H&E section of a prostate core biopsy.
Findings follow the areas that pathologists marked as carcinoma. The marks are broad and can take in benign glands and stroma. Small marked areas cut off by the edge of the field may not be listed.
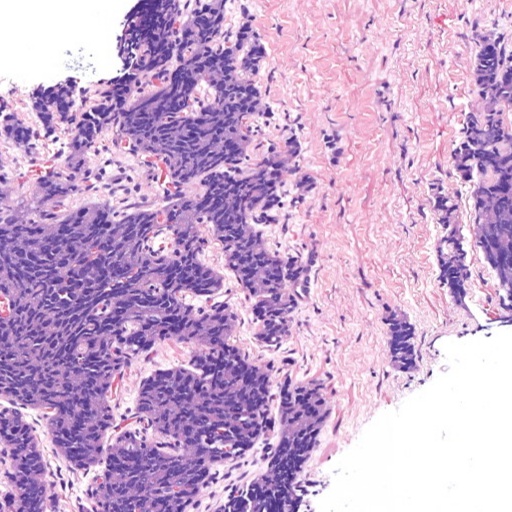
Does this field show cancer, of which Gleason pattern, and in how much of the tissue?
Yes: adenocarcinoma of the prostate, Gleason pattern 5.
Pattern 5 in about 65% of the tissue.